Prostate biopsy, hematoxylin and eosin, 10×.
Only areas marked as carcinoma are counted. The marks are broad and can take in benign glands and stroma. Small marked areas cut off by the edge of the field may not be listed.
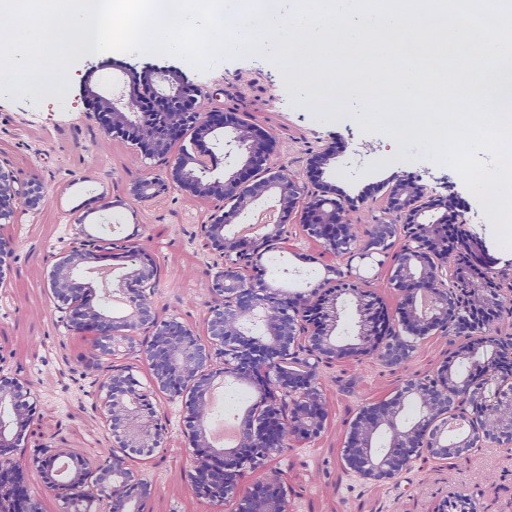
Prostatic adenocarcinoma, Gleason pattern 3 in about 90% of the tissue.